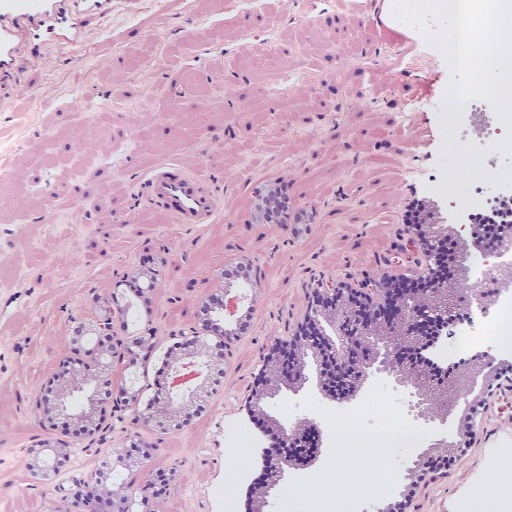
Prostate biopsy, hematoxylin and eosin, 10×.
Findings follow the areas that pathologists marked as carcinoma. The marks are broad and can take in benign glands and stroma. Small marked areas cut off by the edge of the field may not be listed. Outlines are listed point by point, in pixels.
Diagnosis: adenocarcinoma
Gleason pattern 3: about 20% of the tissue
Pattern 3:
(288, 172) (251, 182) (241, 222) (254, 235) (278, 231) (280, 245) (220, 260) (176, 326) (160, 321) (165, 278) (152, 260) (87, 294) (88, 314) (74, 317) (67, 351) (35, 392) (46, 434) (30, 440) (22, 467) (28, 479) (53, 486) (37, 511) (171, 511) (179, 469) (165, 464) (163, 443) (197, 422) (225, 382) (261, 274) (300, 252) (320, 207) (294, 201)